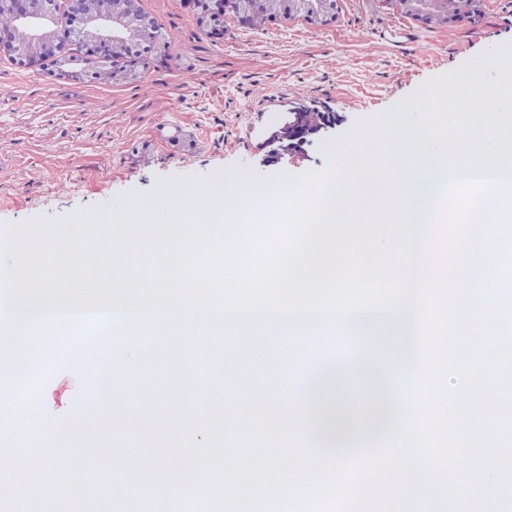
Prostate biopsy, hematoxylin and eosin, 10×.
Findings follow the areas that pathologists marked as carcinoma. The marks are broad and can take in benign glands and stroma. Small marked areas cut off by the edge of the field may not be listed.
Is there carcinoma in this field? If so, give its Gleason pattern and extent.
Yes: adenocarcinoma, Gleason pattern 4.
Pattern 4 in about 35% of the tissue.
No cribriform glands.